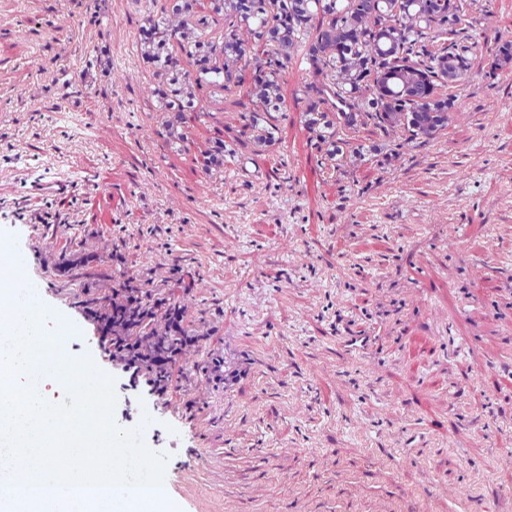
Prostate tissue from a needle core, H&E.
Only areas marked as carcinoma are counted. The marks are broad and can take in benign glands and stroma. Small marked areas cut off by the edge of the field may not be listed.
Diagnosis: prostatic adenocarcinoma
Gleason pattern 4: about 25% of the tissue
Cribriform pattern: absent.